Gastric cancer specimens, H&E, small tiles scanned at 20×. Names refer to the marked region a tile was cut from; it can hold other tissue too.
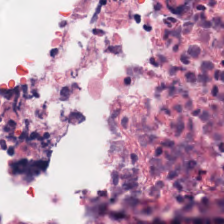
Tissue type: debris.
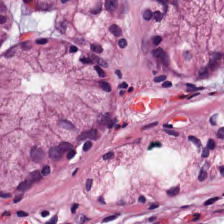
Tissue type: normal gastric mucosa.
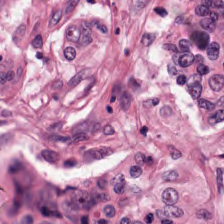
Tissue type: tumor epithelium.
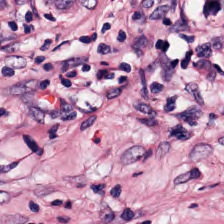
Tissue type: stroma.